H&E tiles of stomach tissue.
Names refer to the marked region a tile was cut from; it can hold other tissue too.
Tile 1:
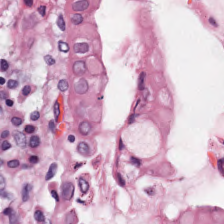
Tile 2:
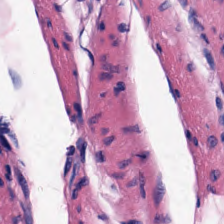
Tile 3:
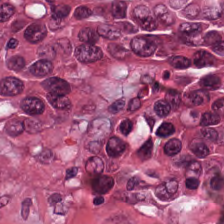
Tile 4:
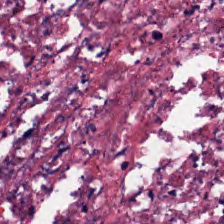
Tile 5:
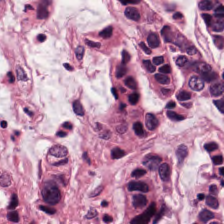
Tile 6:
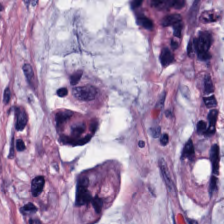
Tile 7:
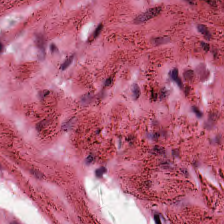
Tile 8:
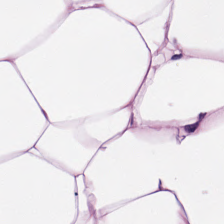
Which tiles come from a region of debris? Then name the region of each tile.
Tile 4.
Tile 1: normal gastric mucosa.
Tile 2: smooth muscle.
Tile 3: tumor epithelium.
Tile 4: debris.
Tile 5: tumor epithelium.
Tile 6: tumor epithelium.
Tile 7: smooth muscle.
Tile 8: adipose tissue.